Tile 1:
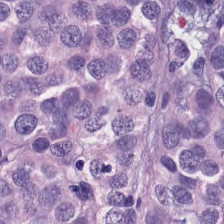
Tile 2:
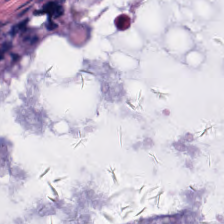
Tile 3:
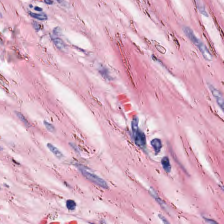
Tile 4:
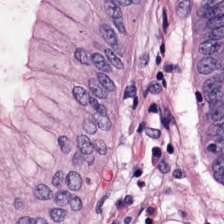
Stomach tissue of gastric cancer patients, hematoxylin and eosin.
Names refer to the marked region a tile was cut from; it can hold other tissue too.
Tile 1: tumor epithelium.
Tile 2: mucin.
Tile 3: smooth muscle.
Tile 4: normal gastric mucosa.